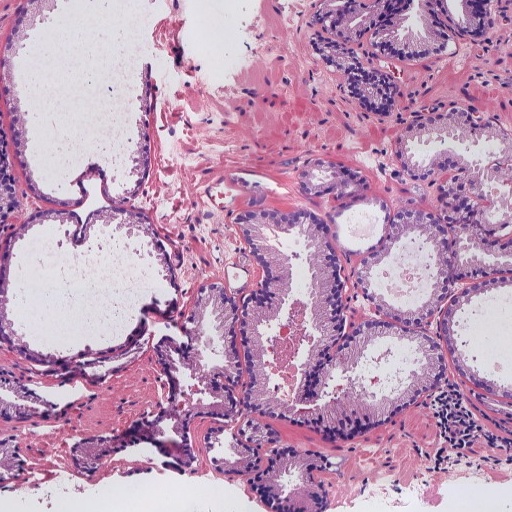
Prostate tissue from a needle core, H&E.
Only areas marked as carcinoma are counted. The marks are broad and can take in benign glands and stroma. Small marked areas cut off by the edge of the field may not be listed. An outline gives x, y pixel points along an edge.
Adenocarcinoma, Gleason pattern 3 in about 75% of the tissue.
Pattern 3:
(14, 0) (0, 30) (2, 122) (33, 207) (0, 237) (0, 488) (157, 466) (211, 473) (264, 511) (333, 511) (335, 448) (395, 422) (443, 376) (511, 434) (505, 365) (482, 372) (470, 341) (486, 302) (511, 304) (511, 117) (470, 101) (419, 111) (395, 79) (493, 36) (491, 0) (329, 0) (304, 19) (306, 54) (379, 134) (382, 160) (304, 161) (287, 200) (226, 211) (252, 264) (240, 288) (183, 276) (148, 199) (150, 59) (125, 87) (126, 170) (90, 156) (66, 193) (41, 186) (18, 57) (72, 0)